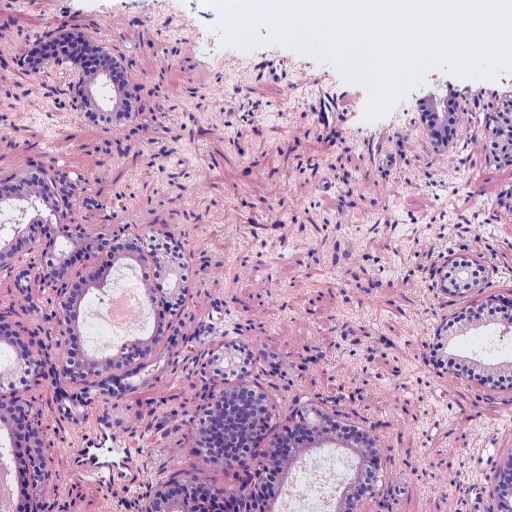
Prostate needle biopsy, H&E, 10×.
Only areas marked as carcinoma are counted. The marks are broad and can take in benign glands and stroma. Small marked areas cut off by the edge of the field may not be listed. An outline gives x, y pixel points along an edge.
Diagnosis: adenocarcinoma
Gleason pattern 4: under 5% of the tissue
Pattern 4:
499,81 469,98 479,152 489,167 489,178 474,192 473,202 487,214 511,219 511,81